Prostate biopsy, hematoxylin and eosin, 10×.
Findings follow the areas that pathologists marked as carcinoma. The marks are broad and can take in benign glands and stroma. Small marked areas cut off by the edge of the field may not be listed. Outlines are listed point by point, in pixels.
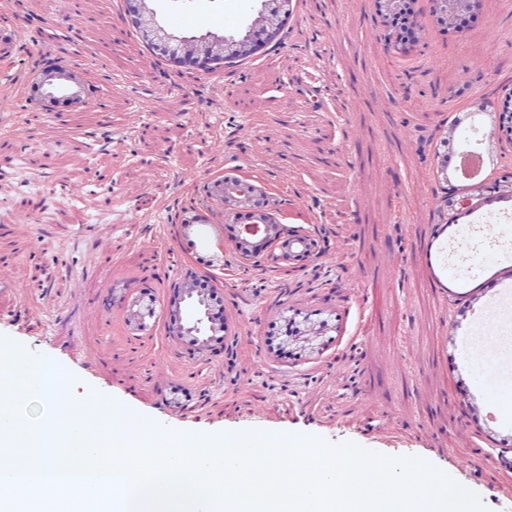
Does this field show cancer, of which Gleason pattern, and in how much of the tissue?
Yes: adenocarcinoma of the prostate, Gleason pattern 3.
Pattern 3 in under 5% of the tissue.
Pattern 3:
(360, 0) (368, 13) (370, 40) (376, 49) (390, 56) (424, 53) (402, 62) (436, 55) (460, 44) (481, 21) (479, 5) (474, 0)